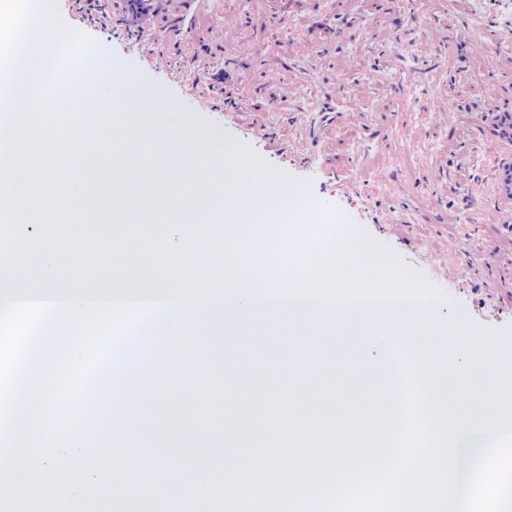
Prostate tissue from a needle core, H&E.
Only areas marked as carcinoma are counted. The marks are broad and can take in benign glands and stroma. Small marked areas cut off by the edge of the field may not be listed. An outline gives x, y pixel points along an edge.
Adenocarcinoma of the prostate, Gleason pattern 4 in about 5% of the tissue.
Cribriform pattern: absent.
Pattern 4:
(66, 0) (74, 22) (99, 22) (111, 36) (130, 40) (134, 35) (160, 33) (160, 4) (164, 0)
(493, 109) (481, 119) (480, 125) (488, 141) (503, 153) (499, 165) (497, 182) (504, 200) (507, 201) (511, 207) (508, 214) (500, 218) (497, 222) (499, 231) (510, 243) (497, 243) (494, 245) (491, 252) (498, 261) (511, 267) (511, 111) (497, 111)